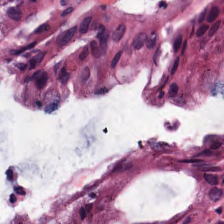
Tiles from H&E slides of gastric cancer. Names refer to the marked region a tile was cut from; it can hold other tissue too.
Tumor epithelium.
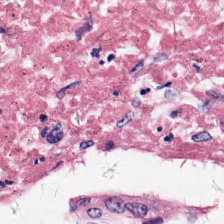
Debris.
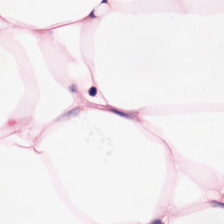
Adipose tissue.
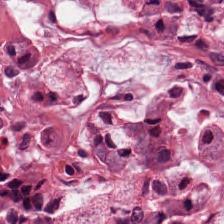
Tumor epithelium.
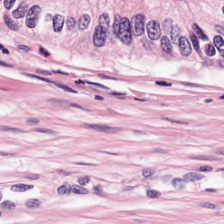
Stroma.
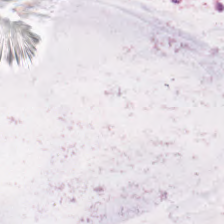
Mucus.
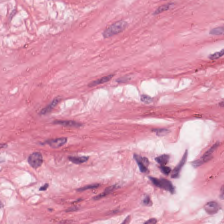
Muscle.
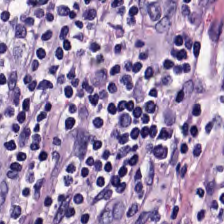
Lymphocyte aggregate.